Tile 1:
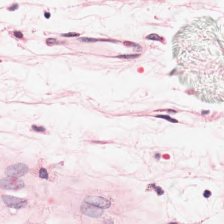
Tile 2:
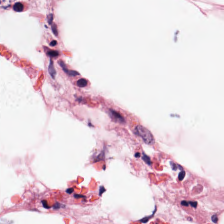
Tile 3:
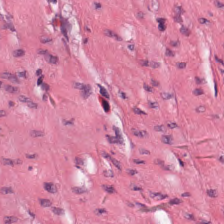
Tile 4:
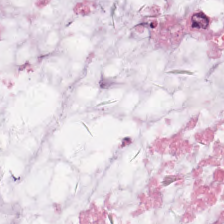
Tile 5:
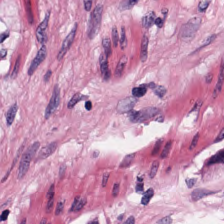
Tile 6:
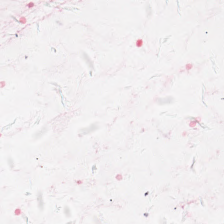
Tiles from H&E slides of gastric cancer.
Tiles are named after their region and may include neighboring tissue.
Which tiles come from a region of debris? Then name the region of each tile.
None of them.
Tile 1: mucin.
Tile 2: adipose tissue.
Tile 3: smooth muscle.
Tile 4: mucin.
Tile 5: smooth muscle.
Tile 6: mucin.